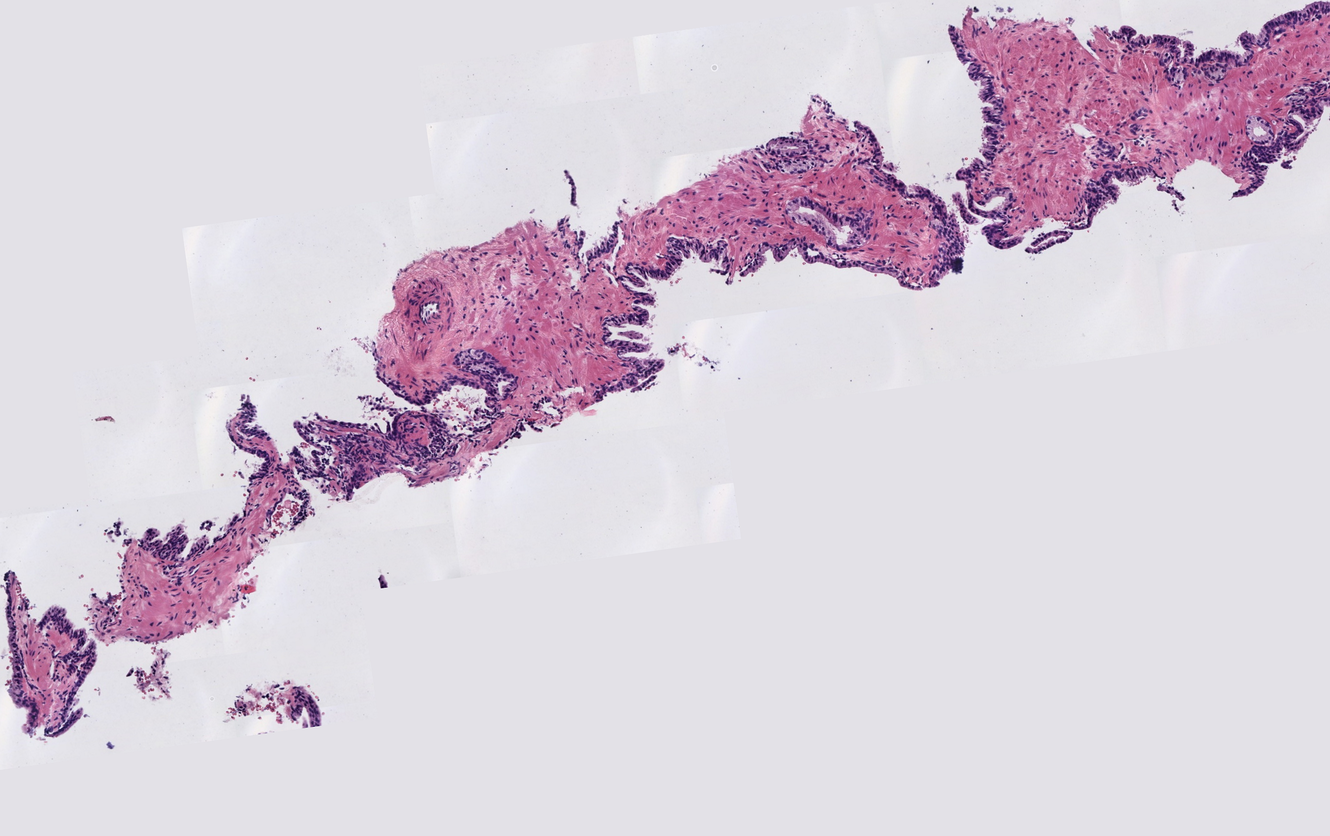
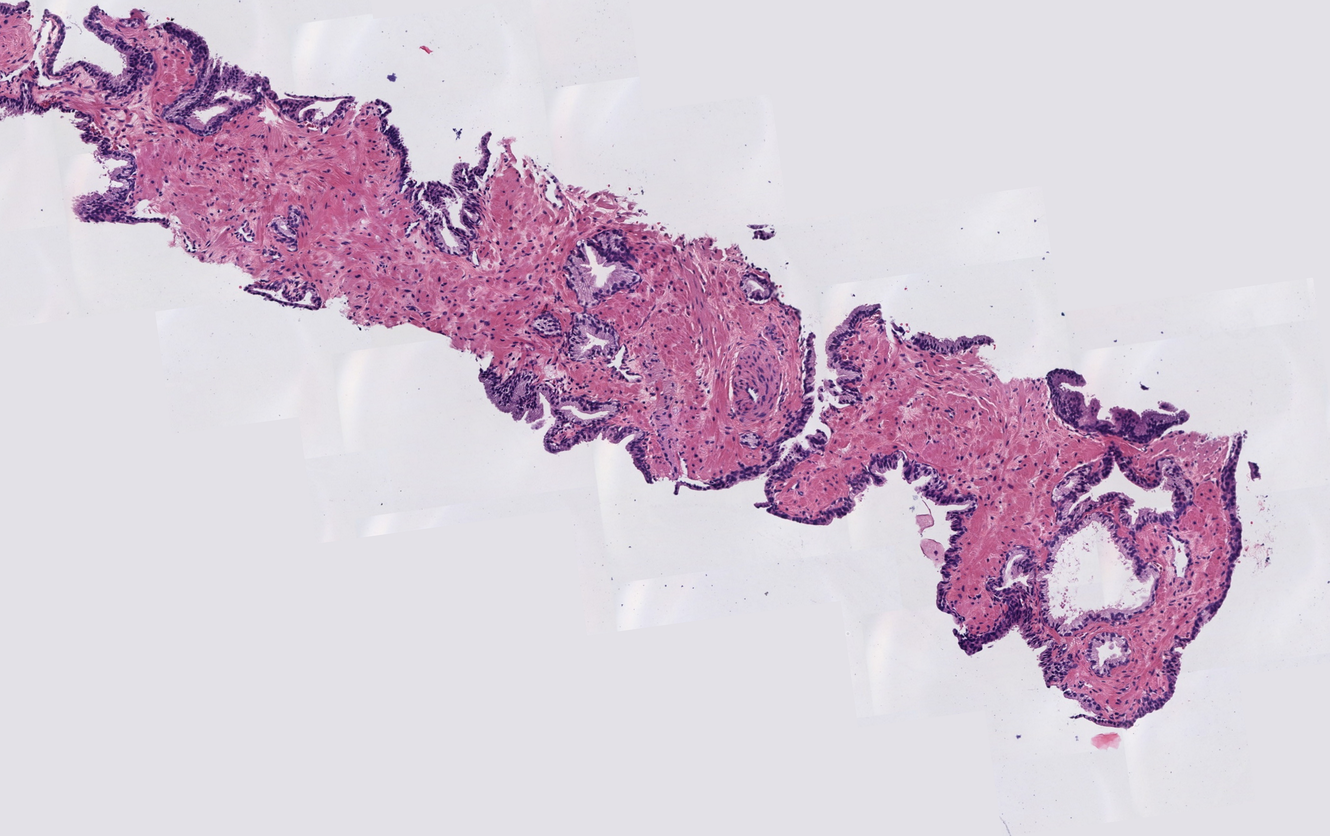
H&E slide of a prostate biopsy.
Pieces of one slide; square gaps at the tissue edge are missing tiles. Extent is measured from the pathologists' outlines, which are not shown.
Benign prostatic tissue; no carcinoma.